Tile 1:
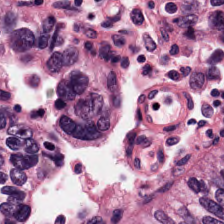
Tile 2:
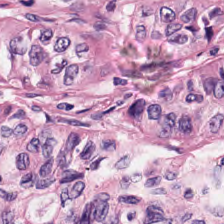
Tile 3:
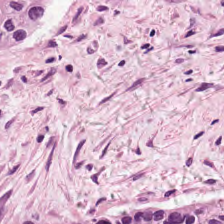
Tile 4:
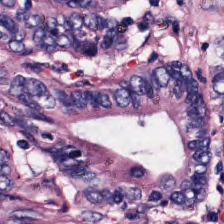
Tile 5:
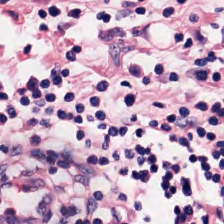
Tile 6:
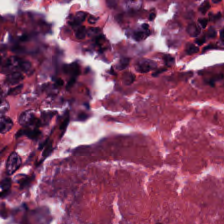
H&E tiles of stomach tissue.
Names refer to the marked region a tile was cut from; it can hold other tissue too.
Tile 1: tumor epithelium.
Tile 2: tumor epithelium.
Tile 3: stroma.
Tile 4: tumor epithelium.
Tile 5: lymphocyte aggregate.
Tile 6: debris.